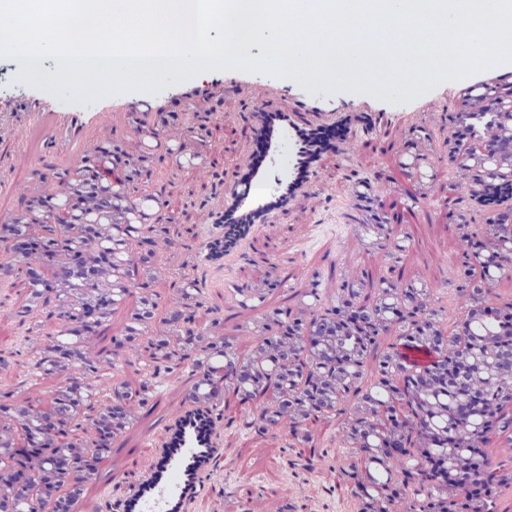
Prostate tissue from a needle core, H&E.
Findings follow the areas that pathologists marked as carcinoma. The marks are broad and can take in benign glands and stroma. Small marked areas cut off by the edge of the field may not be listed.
Diagnosis: adenocarcinoma of the prostate
Gleason pattern 4: about 85% of the tissue